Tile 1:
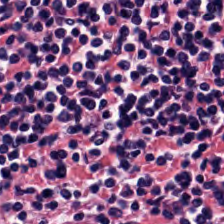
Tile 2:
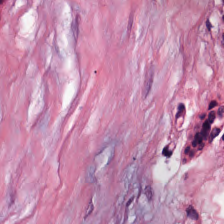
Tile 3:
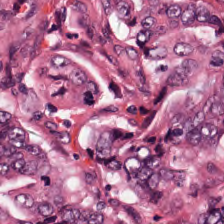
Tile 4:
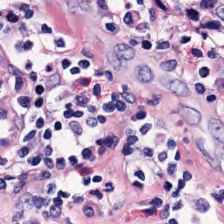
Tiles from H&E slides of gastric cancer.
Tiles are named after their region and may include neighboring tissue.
Tile 1: lymphocyte aggregate.
Tile 2: stroma.
Tile 3: tumor epithelium.
Tile 4: lymphocyte aggregate.